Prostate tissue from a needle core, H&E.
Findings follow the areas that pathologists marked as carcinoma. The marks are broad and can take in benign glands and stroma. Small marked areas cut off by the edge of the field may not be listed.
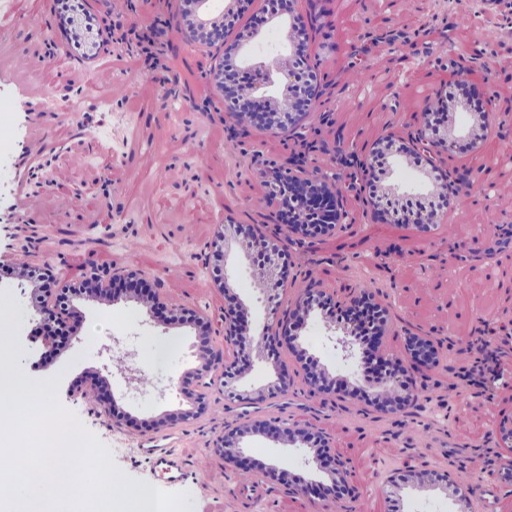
Benign prostatic tissue; no carcinoma.